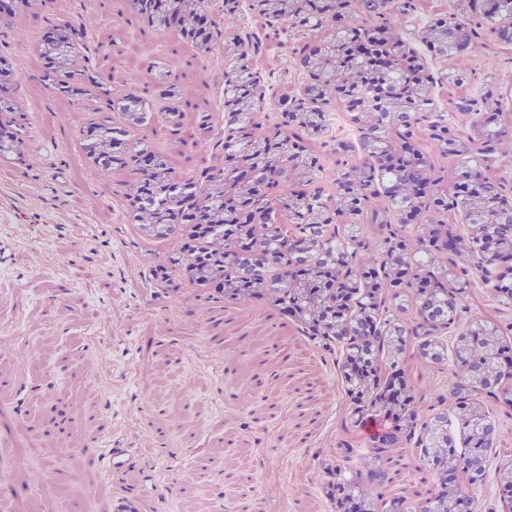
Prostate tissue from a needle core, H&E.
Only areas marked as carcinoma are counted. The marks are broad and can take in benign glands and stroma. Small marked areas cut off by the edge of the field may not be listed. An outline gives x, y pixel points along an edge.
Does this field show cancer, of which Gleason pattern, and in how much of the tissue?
Yes: prostatic adenocarcinoma, Gleason pattern 4.
Pattern 4 in about 70% of the tissue.
Cribriform pattern: absent.
Pattern 4:
(0, 0) (6, 174) (58, 185) (63, 112) (160, 247) (153, 303) (253, 303) (322, 359) (343, 412) (305, 449) (307, 507) (511, 511) (511, 4)